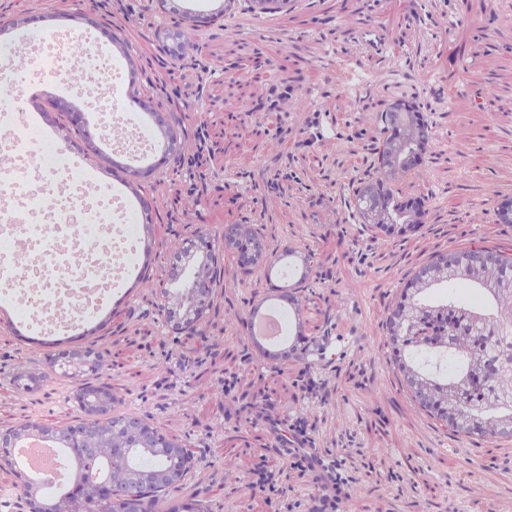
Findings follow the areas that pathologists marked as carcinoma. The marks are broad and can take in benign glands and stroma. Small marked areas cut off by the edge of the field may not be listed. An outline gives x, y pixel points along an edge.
Prostate tissue from a needle core, H&E.
Prostatic adenocarcinoma, Gleason pattern 3 in about 30% and pattern 4 in about 15% of the tissue.
Pattern 3:
(236, 0) (213, 6) (151, 0) (163, 19) (149, 26) (150, 39) (175, 65) (152, 65) (118, 28) (85, 11) (42, 8) (0, 22) (6, 40) (0, 84) (10, 98) (9, 106) (0, 106) (0, 176) (7, 177) (0, 186) (0, 237) (11, 238) (11, 249) (0, 250) (0, 328) (35, 352) (34, 362) (0, 376) (8, 394) (42, 397) (56, 381) (68, 386) (81, 419) (112, 425) (130, 414) (131, 400) (106, 382) (98, 344) (145, 290) (161, 249) (157, 301) (170, 344) (188, 343) (203, 328) (224, 269) (258, 281) (242, 328) (250, 354) (284, 368) (310, 347) (300, 300) (289, 292) (308, 265) (301, 237) (266, 240) (248, 217) (226, 221) (212, 240) (201, 233) (148, 236) (151, 184) (178, 167) (182, 143) (146, 99) (145, 80) (164, 65) (183, 67) (195, 35) (231, 17)
(411, 97) (393, 100) (388, 104) (385, 111) (388, 138) (379, 170) (374, 177) (352, 190) (349, 198) (353, 210) (363, 221) (375, 226) (383, 234) (395, 237) (415, 234) (423, 225) (428, 212) (433, 210) (431, 208) (428, 211) (419, 197) (390, 191) (383, 185) (384, 182) (395, 182) (417, 173) (430, 153) (431, 127) (423, 105)
Pattern 4:
(223, 508) (205, 500) (156, 501) (158, 495) (196, 466) (199, 453) (194, 446) (169, 436) (138, 411) (122, 418) (118, 426) (84, 426) (73, 420) (22, 417) (0, 420) (0, 471) (14, 484) (23, 511) (223, 511)
(445, 246) (407, 271) (390, 297) (384, 323) (390, 368) (434, 431) (461, 442) (511, 445) (511, 255) (487, 246)